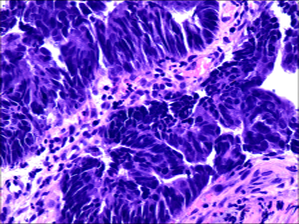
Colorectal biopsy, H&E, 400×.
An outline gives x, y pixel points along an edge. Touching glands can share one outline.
Impression: colorectal adenocarcinoma.
Tumor:
0,155 12,165 27,152 28,111 41,113 58,90 71,106 85,98 98,48 127,71 201,50 217,30 216,1 0,0
276,19 263,12 253,22 254,36 234,52 234,60 202,83 204,97 152,101 148,111 133,107 113,114 99,134 106,143 122,145 108,150 107,168 85,156 64,171 60,223 167,223 191,204 210,175 214,180 241,164 242,150 261,153 276,141 298,152 298,122 273,91 259,87 279,47